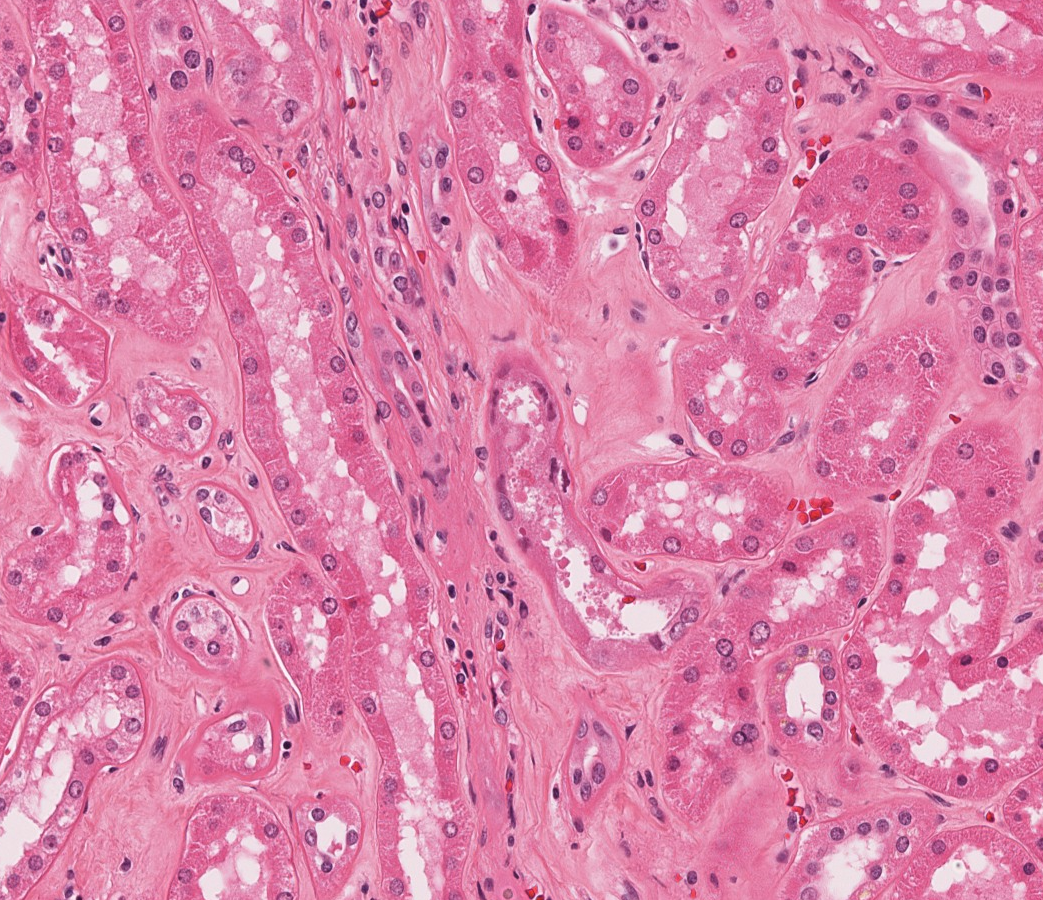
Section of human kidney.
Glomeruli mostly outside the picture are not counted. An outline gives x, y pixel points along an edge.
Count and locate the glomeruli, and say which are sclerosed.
This field holds no glomerulus.